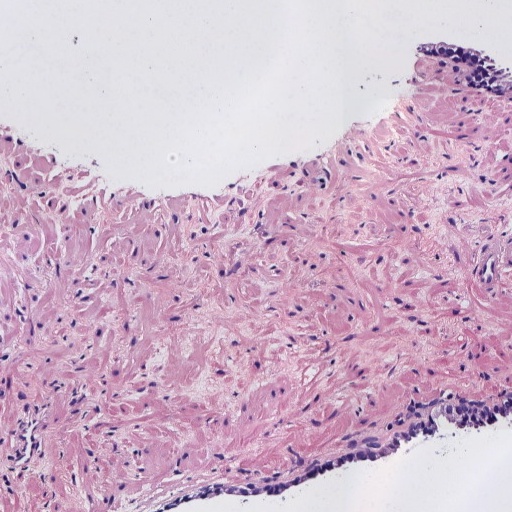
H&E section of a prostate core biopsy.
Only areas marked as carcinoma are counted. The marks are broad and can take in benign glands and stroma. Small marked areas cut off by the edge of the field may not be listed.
Benign prostatic tissue; no carcinoma.